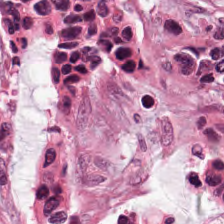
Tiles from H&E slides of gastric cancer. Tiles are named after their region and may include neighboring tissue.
Region of tumor epithelium.
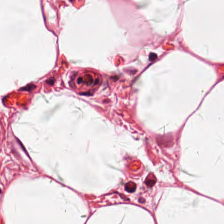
Region of adipose tissue.
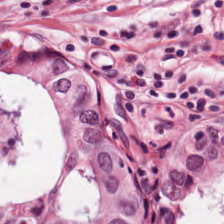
Region of tumor epithelium.
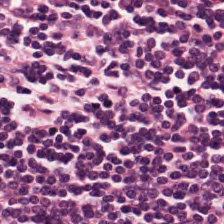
Region of lymphocyte aggregate.
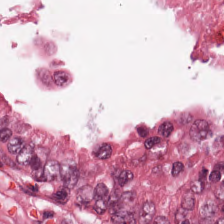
Region of tumor epithelium.
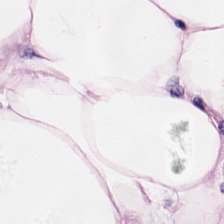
Region of adipose tissue.